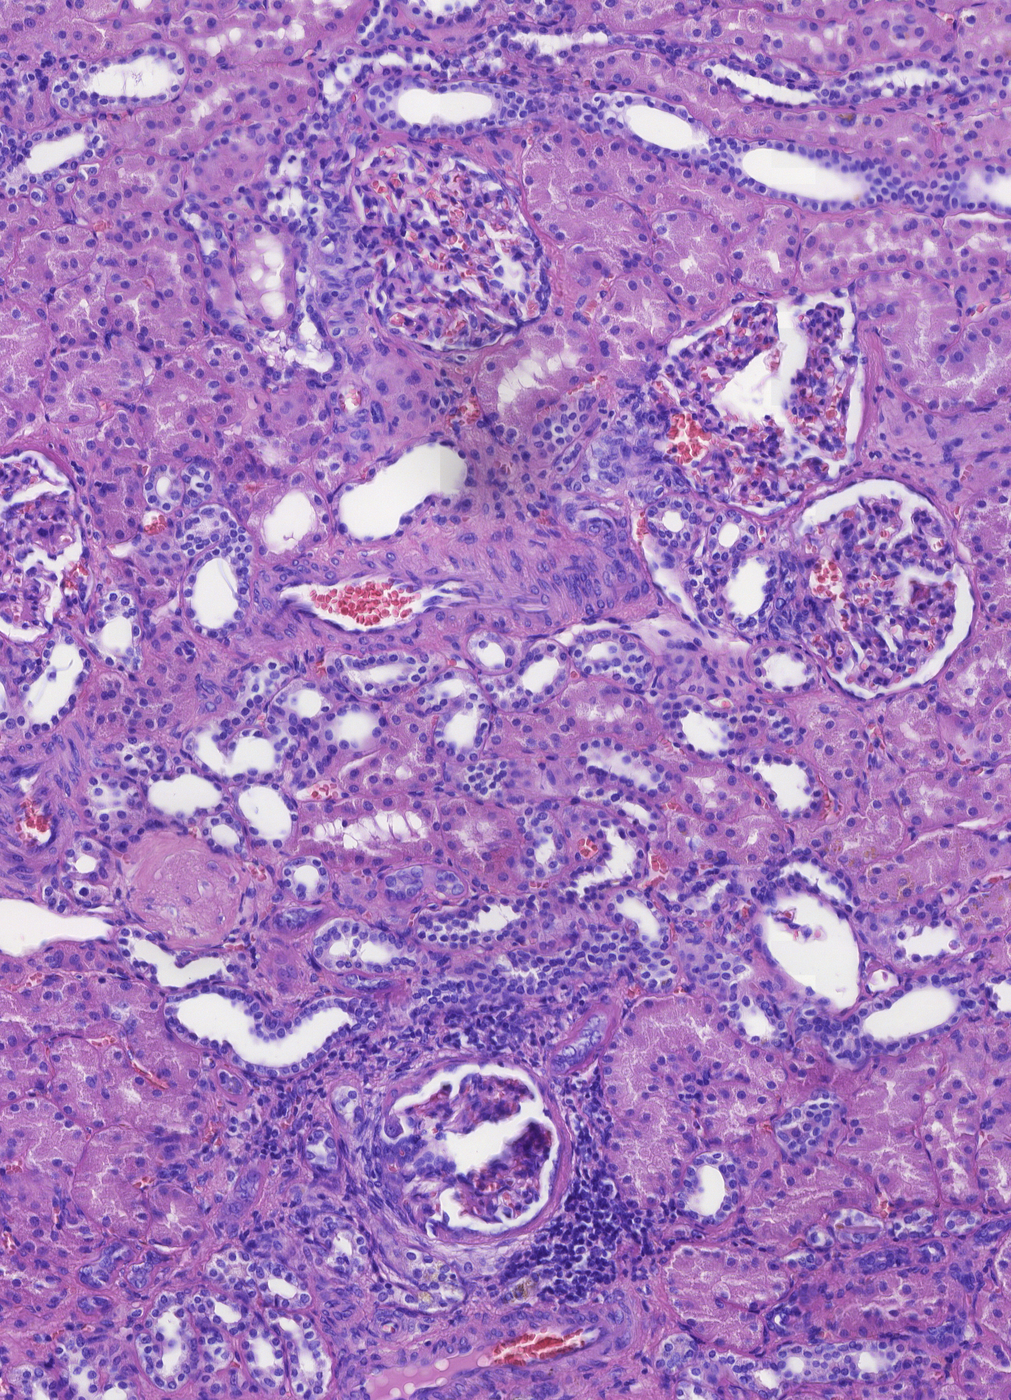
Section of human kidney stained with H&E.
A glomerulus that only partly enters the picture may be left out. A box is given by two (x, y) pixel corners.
Normal glomerulus: (0, 442)-(87, 641) (cut by the edge)
Normal glomerulus: (347, 149)-(554, 344)
Normal glomerulus: (354, 1045)-(579, 1251)
Normal glomerulus: (591, 284)-(871, 494)
Normal glomerulus: (626, 480)-(978, 700)
5 glomeruli, none sclerosed.